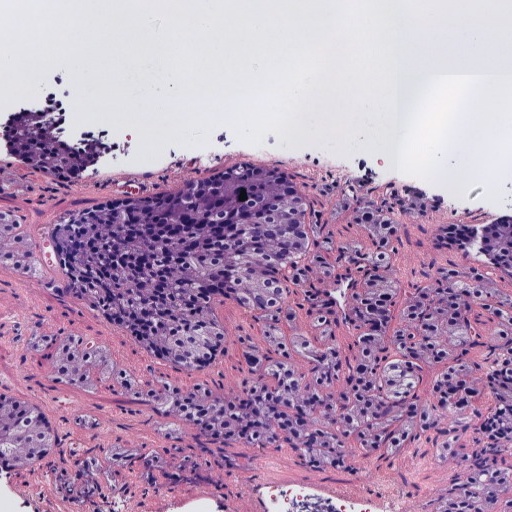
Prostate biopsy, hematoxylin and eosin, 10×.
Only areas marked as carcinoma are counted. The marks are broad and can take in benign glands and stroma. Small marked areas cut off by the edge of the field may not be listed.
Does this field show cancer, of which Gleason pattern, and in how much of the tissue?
Yes: prostatic adenocarcinoma, Gleason pattern 5.
Pattern 5 in about 90% of the tissue.